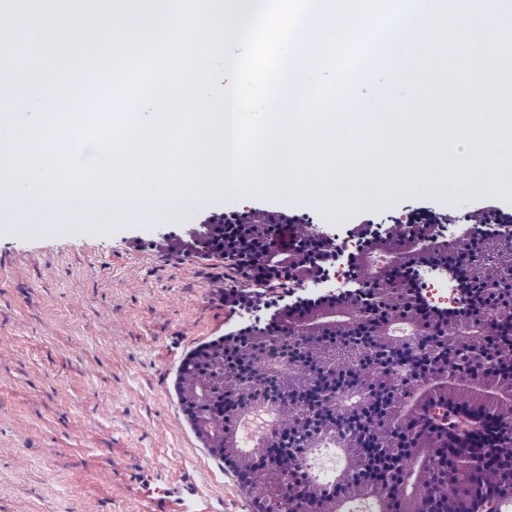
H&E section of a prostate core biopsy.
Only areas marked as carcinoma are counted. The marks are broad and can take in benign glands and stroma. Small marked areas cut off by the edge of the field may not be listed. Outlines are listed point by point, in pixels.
Adenocarcinoma of the prostate, Gleason pattern 4 in about 50% of the tissue.
There is a cribriform component.
Pattern 4:
511,231 378,239 341,263 342,290 187,353 182,415 242,508 511,511